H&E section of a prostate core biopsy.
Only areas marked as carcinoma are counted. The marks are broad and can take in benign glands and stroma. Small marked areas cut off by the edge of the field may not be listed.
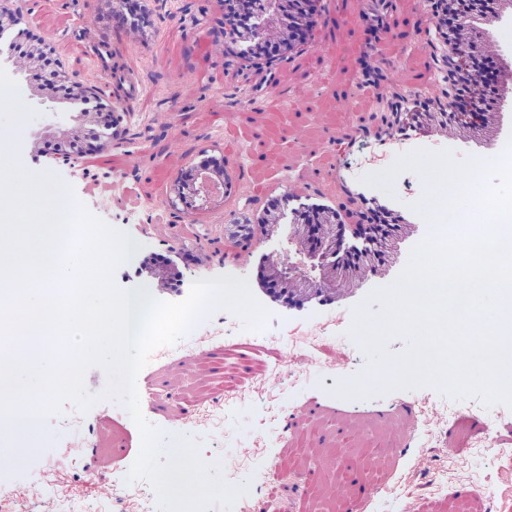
Adenocarcinoma, Gleason pattern 3 in about 10% of the tissue.